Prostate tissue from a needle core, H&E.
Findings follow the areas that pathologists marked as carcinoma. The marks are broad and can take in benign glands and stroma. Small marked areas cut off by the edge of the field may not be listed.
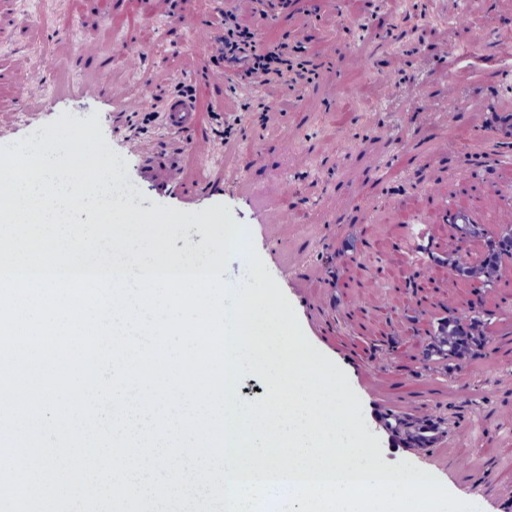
Adenocarcinoma, Gleason pattern 5 in under 5% of the tissue.